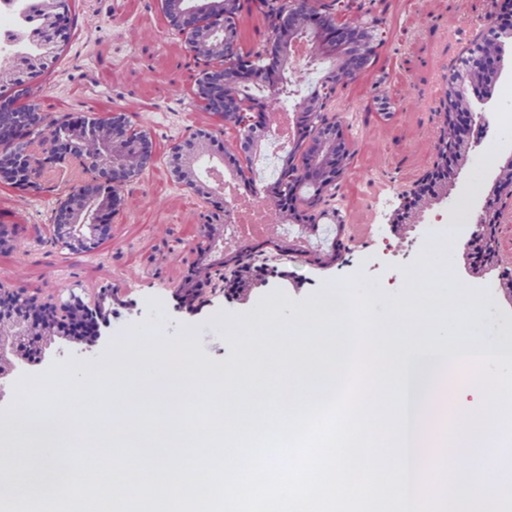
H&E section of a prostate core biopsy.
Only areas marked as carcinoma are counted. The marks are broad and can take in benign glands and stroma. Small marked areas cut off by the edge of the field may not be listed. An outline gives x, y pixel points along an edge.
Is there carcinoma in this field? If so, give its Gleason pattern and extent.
Yes: adenocarcinoma of the prostate, Gleason pattern 3.
Pattern 3 in about 45% of the tissue.
Pattern 3:
0,101 1,191 53,196 64,157 81,169 83,180 45,217 55,244 79,265 102,254 121,221 122,187 162,160 199,210 189,273 216,277 272,250 298,266 341,271 343,223 326,197 343,168 350,121 370,112 385,127 396,123 393,78 378,76 342,119 323,109 338,88 381,70 389,1 154,0 163,25 181,37 185,61 204,69 188,81 189,95 234,128 240,151 204,124 183,125 159,147 154,125 135,113 69,112 47,123 29,82